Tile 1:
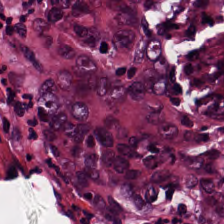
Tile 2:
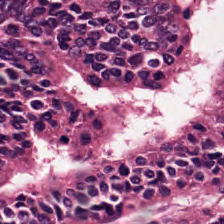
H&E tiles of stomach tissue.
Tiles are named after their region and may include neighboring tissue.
Tile 1: tumor epithelium.
Tile 2: tumor epithelium.